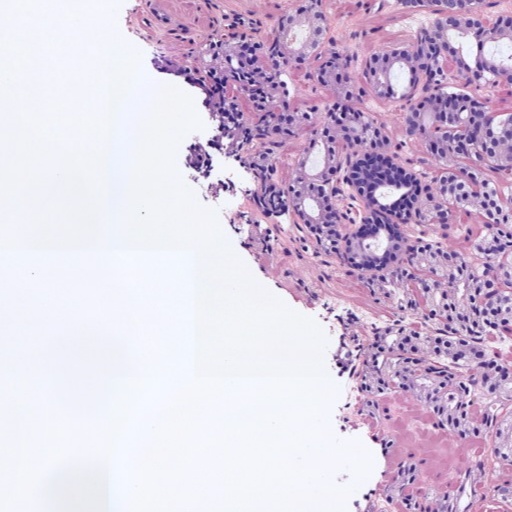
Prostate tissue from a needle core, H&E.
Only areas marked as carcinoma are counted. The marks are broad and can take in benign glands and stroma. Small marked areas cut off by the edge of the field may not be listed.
Diagnosis: adenocarcinoma
Gleason pattern 4: about 35% of the tissue